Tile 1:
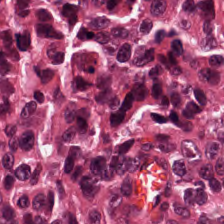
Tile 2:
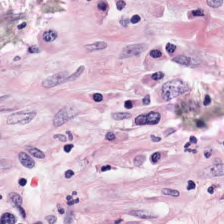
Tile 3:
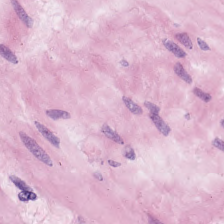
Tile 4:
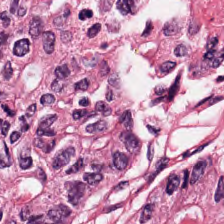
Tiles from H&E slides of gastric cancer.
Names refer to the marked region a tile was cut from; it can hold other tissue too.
Tile 1: tumor epithelium.
Tile 2: stroma.
Tile 3: smooth muscle.
Tile 4: tumor epithelium.